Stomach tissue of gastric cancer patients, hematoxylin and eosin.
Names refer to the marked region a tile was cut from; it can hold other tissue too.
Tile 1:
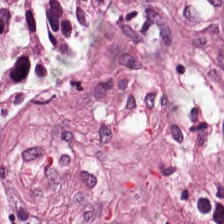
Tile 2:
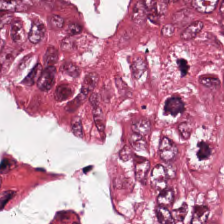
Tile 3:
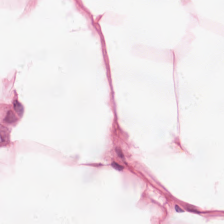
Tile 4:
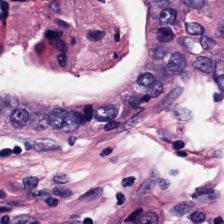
Tile 1: tumor epithelium.
Tile 2: tumor epithelium.
Tile 3: adipose tissue.
Tile 4: tumor epithelium.